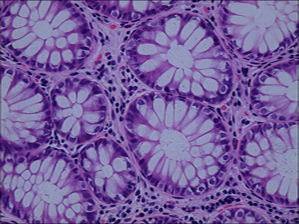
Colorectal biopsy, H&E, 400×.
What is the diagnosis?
Bland colorectal crypts without dysplasia.